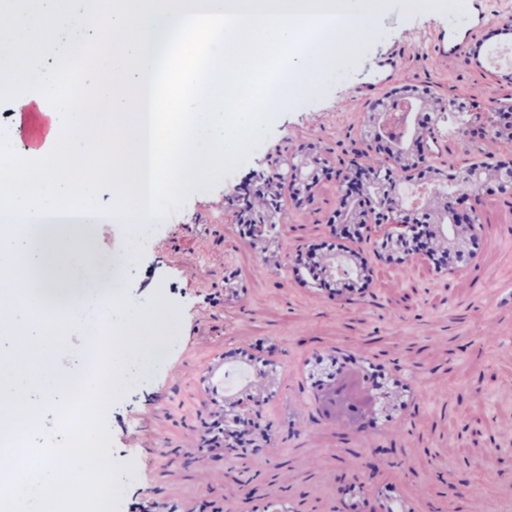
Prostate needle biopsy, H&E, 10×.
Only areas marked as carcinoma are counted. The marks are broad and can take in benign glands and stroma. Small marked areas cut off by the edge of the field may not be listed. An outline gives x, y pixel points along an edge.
Diagnosis: adenocarcinoma
Gleason pattern 4: about 50% of the tissue
Cribriform pattern: absent.
Pattern 4:
185,459 191,462 213,452 247,453 265,445 274,436 276,417 290,406 317,411 334,429 345,432 380,430 420,406 422,388 409,375 371,356 322,347 302,366 300,387 283,395 280,345 271,336 256,334 223,352 198,377 199,415
511,22 476,30 471,66 500,94 497,108 456,81 400,82 360,111 353,139 276,146 236,186 226,224 200,213 192,235 222,259 229,277 194,311 253,311 258,286 247,260 267,267 291,294 322,304 382,294 394,267 420,258 440,283 491,262 479,221 511,190
415,511 409,503 403,500 402,496 393,489 393,482 390,482 385,478 361,480 360,478 355,477 336,478 335,480 331,480 329,482 324,483 318,489 314,489 312,493 307,494 299,502 294,501 292,503 273,503 269,507 269,509 263,510